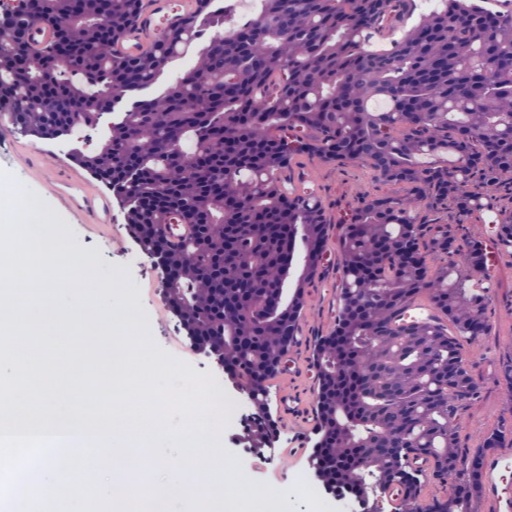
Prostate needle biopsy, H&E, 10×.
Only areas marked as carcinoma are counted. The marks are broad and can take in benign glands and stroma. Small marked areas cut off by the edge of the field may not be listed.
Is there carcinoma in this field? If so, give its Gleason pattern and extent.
Yes: prostatic adenocarcinoma, Gleason pattern 4.
Pattern 4 in nearly all of the tissue.
Cribriform glands are present.